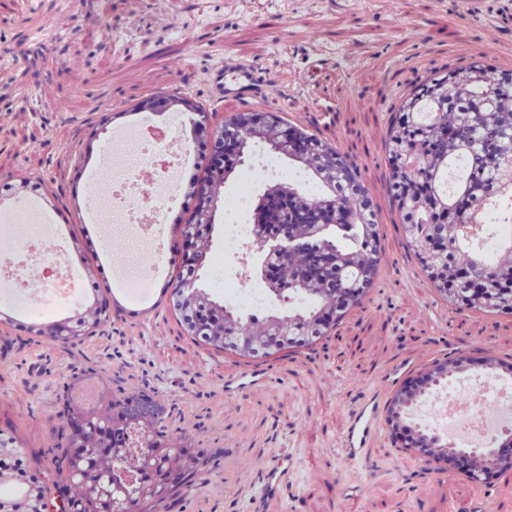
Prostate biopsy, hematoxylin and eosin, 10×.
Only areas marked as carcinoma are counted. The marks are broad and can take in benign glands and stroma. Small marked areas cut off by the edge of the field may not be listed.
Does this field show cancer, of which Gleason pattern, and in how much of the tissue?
Yes: adenocarcinoma of the prostate, Gleason patterns 4 and 3.
Pattern 4 in about 45% and pattern 3 in about 5% of the tissue.
There is a cribriform component.